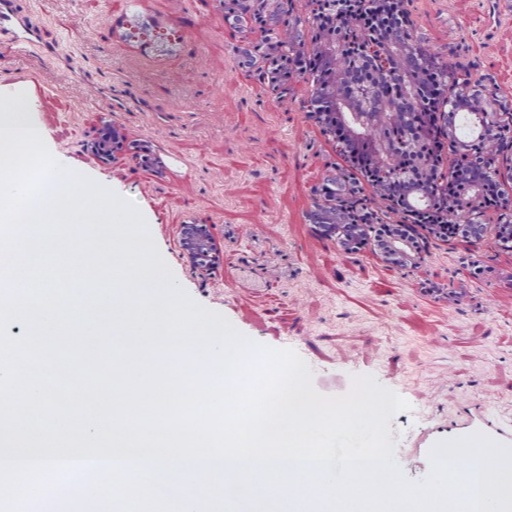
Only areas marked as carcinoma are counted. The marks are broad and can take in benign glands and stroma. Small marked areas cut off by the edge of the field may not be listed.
H&E section of a prostate core biopsy.
Prostatic adenocarcinoma, Gleason pattern 4 in about 55% of the tissue.